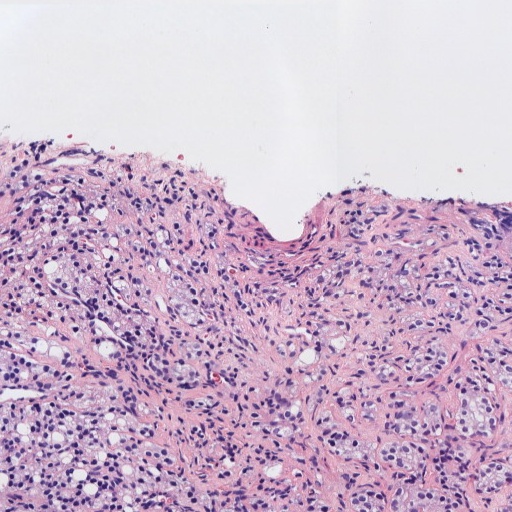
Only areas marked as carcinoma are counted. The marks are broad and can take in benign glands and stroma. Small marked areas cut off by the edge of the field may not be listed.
H&E section of a prostate core biopsy.
Prostatic adenocarcinoma, Gleason pattern 4 in nearly all of the tissue.
No cribriform glands.